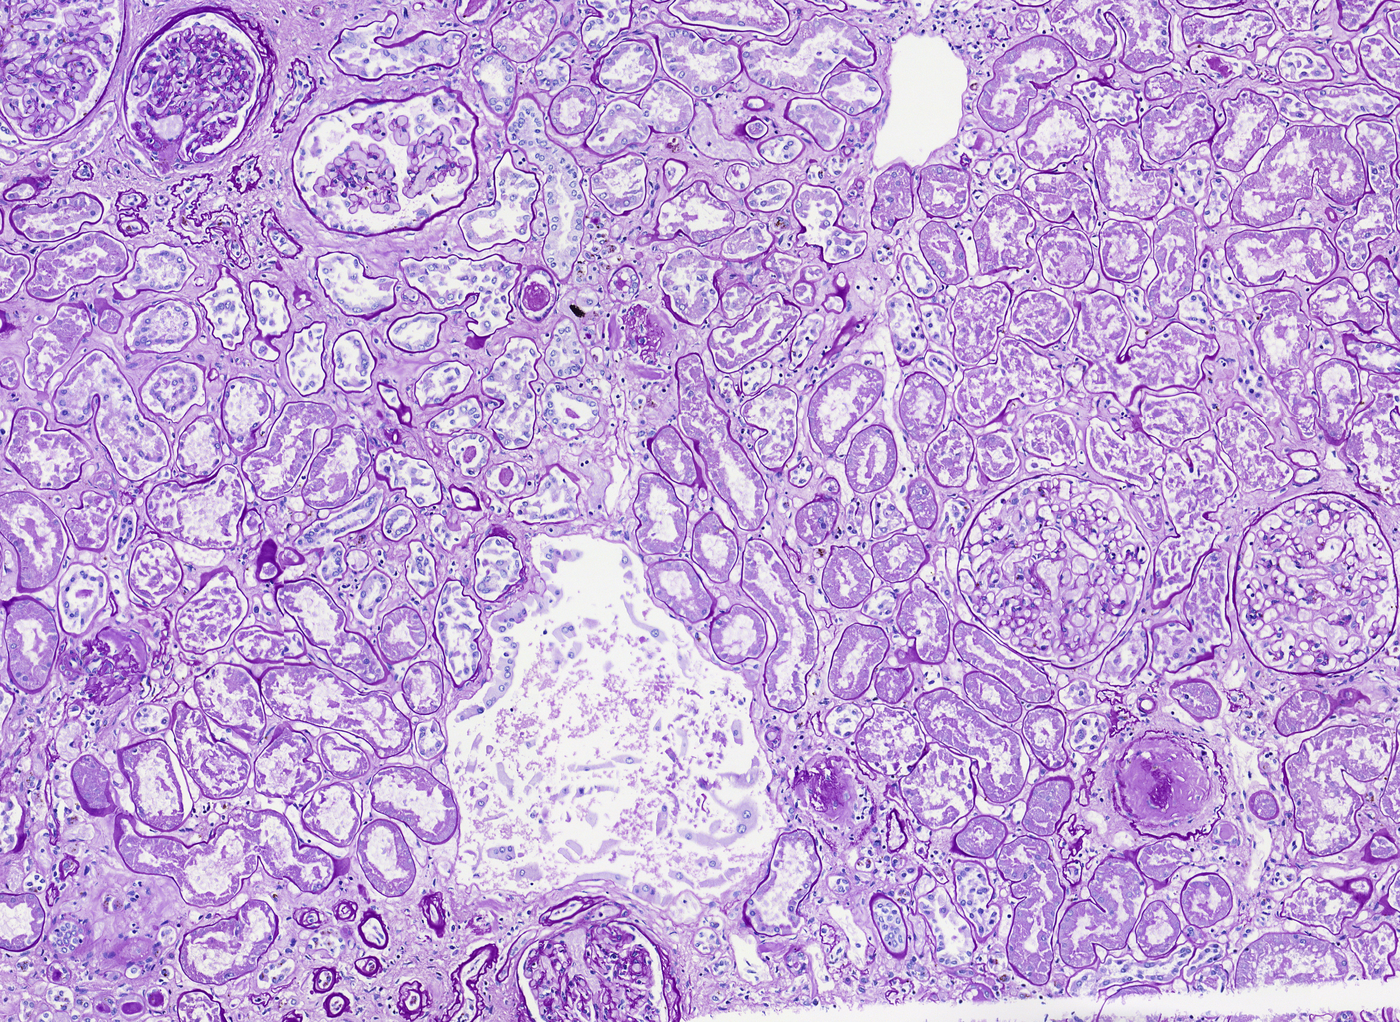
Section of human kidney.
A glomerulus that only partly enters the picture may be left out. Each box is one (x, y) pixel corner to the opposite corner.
Normal glomerulus: (0, 0) to (135, 154) (cut by the edge)
Normal glomerulus: (122, 8) to (257, 157)
Normal glomerulus: (290, 89) to (484, 237)
Normal glomerulus: (507, 921) to (670, 1021) (cut by the edge)
Sclerosed glomerulus: (779, 754) to (873, 840)
Normal glomerulus: (951, 470) to (1149, 662)
Sclerosed glomerulus: (1093, 731) to (1234, 851)
Normal glomerulus: (1215, 489) to (1399, 681) (cut by the edge)
8 glomeruli: 6 normal and 2 sclerosed, so 25% are sclerosed.